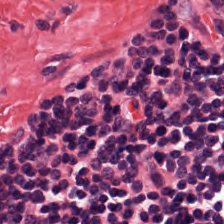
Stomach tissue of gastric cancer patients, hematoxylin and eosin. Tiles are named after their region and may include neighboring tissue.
Tissue class: lymphocyte aggregate.
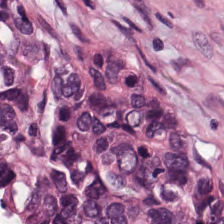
Tissue class: tumor epithelium.